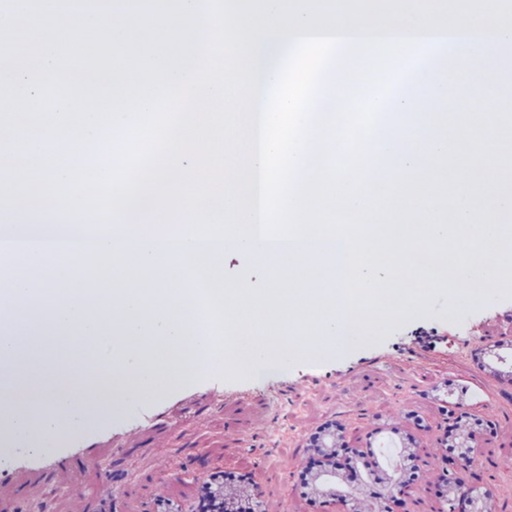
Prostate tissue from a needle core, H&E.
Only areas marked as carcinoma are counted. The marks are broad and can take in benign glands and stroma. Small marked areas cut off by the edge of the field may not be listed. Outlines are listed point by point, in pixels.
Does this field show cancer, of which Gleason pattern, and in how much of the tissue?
Yes: adenocarcinoma of the prostate, Gleason pattern 4.
Pattern 4 in about 40% of the tissue.
Pattern 4:
270,482 250,468 222,468 199,482 189,504 181,493 166,490 146,495 137,511 271,511
511,311 502,319 500,335 488,335 468,350 473,372 424,382 420,403 404,406 403,421 373,422 363,429 348,413 330,412 311,422 308,457 292,474 293,504 307,511 404,511 414,475 441,430 437,455 442,474 435,492 441,511 511,511 510,496 482,463 482,453 502,441 501,426 489,408 495,382 511,388